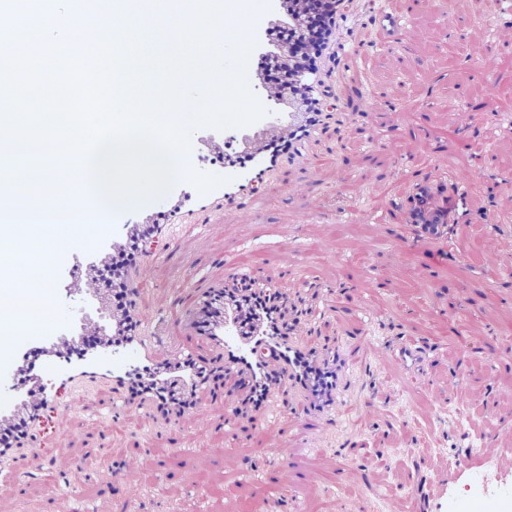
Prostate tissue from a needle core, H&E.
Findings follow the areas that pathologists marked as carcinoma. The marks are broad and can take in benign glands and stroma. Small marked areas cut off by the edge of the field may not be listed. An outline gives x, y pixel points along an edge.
Benign prostatic tissue; no carcinoma.